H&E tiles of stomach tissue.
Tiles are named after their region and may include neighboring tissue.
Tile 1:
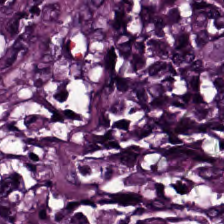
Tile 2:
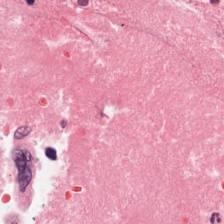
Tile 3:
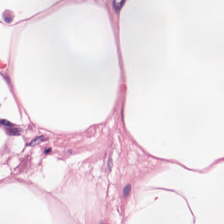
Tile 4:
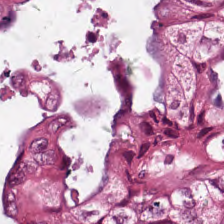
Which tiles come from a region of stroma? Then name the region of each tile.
None of them.
Tile 1: tumor epithelium.
Tile 2: debris.
Tile 3: adipose tissue.
Tile 4: tumor epithelium.